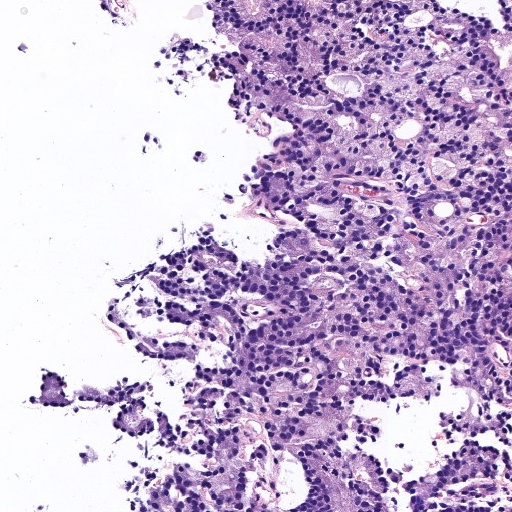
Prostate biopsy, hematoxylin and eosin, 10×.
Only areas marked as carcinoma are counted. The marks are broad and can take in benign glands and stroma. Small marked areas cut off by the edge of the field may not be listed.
Diagnosis: prostatic adenocarcinoma
Gleason pattern 4: about 55% of the tissue
Cribriform glands are present.